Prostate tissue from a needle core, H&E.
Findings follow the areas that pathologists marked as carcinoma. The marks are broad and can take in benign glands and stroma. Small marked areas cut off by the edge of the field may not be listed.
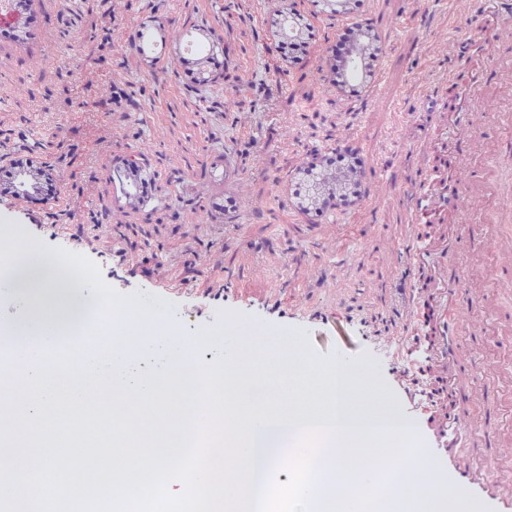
Adenocarcinoma of the prostate, Gleason pattern 3 in about 15% and pattern 4 in under 5% of the tissue.